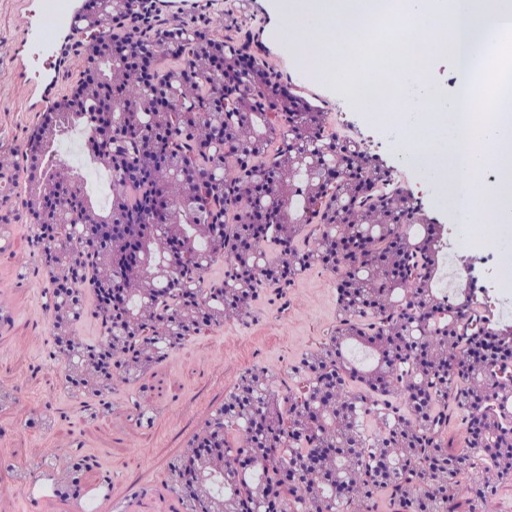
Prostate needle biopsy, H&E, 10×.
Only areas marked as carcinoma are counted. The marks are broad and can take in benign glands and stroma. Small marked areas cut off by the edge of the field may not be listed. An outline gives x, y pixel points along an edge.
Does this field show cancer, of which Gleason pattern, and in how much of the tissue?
Yes: adenocarcinoma, Gleason pattern 4.
Pattern 4 in about 80% of the tissue.
No cribriform glands.
Pattern 4:
(37, 402) (25, 412) (25, 458) (6, 466) (0, 457) (0, 511) (104, 511) (111, 502) (109, 470) (85, 444) (66, 440) (45, 402)
(0, 121) (0, 259) (9, 257) (15, 247) (11, 201) (19, 193) (19, 167) (5, 146) (5, 133)
(91, 2) (27, 163) (47, 368) (71, 420) (148, 428) (193, 347) (244, 335) (323, 275) (316, 322) (216, 400) (172, 496) (184, 511) (511, 511) (509, 327) (224, 10)